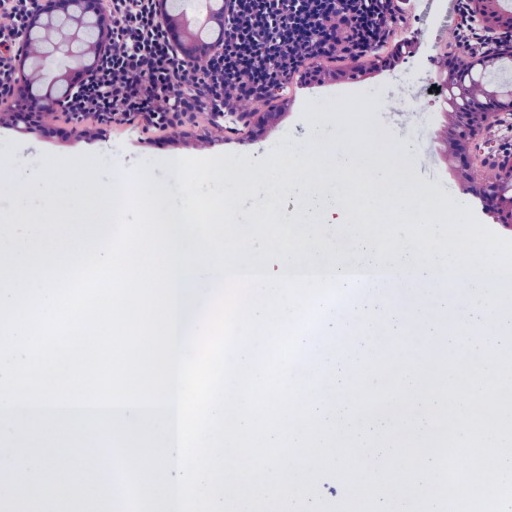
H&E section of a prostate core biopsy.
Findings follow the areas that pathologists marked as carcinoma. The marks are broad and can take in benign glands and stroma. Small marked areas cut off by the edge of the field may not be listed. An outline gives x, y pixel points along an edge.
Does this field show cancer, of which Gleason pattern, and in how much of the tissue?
Benign prostatic tissue; no carcinoma.